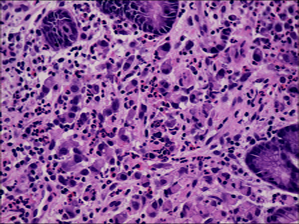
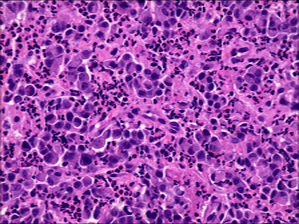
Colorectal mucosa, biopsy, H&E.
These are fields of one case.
Diagnosis: colorectal adenocarcinoma.